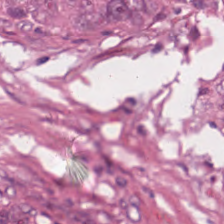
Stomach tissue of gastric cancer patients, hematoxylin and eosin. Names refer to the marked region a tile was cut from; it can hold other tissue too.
Tissue type: stroma.
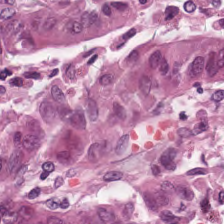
Tissue type: tumor epithelium.
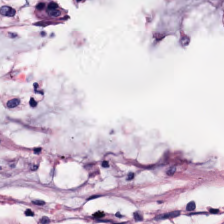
Tissue type: mucin.
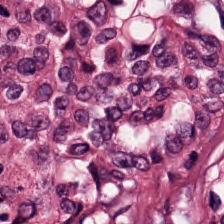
Tissue type: tumor epithelium.
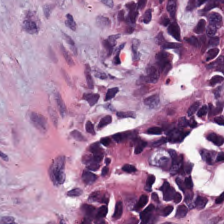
Tissue type: tumor epithelium.
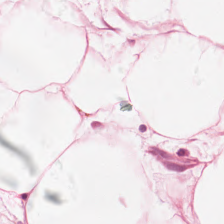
Tissue type: adipose tissue.
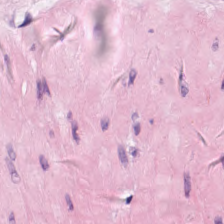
Tissue type: smooth muscle.
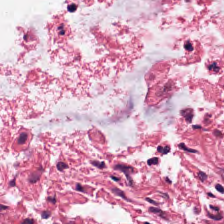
Tissue type: debris.